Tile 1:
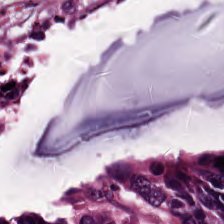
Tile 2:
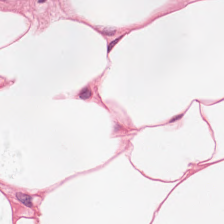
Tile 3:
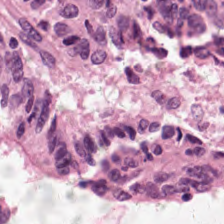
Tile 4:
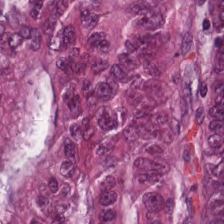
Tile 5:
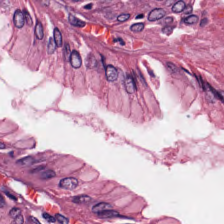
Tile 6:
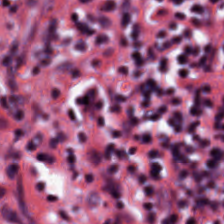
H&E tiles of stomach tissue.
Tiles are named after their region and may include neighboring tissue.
Tile 1: mucin.
Tile 2: adipose tissue.
Tile 3: tumor epithelium.
Tile 4: tumor epithelium.
Tile 5: normal gastric mucosa.
Tile 6: lymphocyte aggregate.